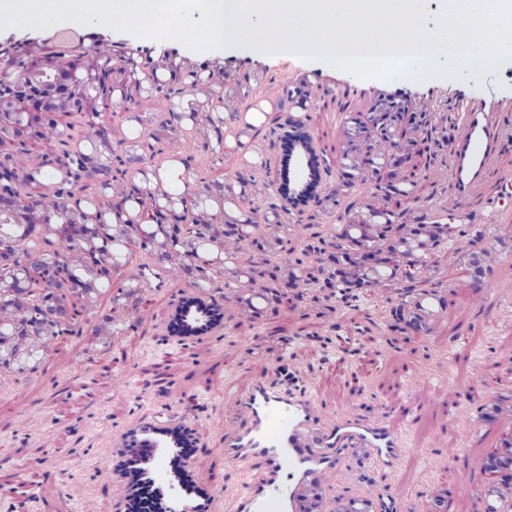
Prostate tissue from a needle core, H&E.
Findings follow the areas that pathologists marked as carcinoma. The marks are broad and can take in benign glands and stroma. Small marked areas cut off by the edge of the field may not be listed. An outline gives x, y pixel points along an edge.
Prostatic adenocarcinoma, Gleason pattern 4 in about 60% of the tissue.
Cribriform pattern: absent.
Pattern 4:
(0, 57) (0, 383) (35, 378) (70, 340) (75, 356) (115, 356) (174, 326) (192, 290) (273, 327) (283, 278) (332, 309) (368, 296) (389, 331) (427, 339) (511, 277) (511, 216) (432, 206) (471, 94) (367, 95) (332, 133) (335, 180) (291, 255) (276, 155) (323, 120) (339, 79) (57, 41)
(511, 386) (467, 412) (468, 430) (481, 435) (465, 467) (407, 496) (382, 469) (355, 472) (343, 483) (332, 475) (306, 476) (298, 486) (298, 511) (511, 511)